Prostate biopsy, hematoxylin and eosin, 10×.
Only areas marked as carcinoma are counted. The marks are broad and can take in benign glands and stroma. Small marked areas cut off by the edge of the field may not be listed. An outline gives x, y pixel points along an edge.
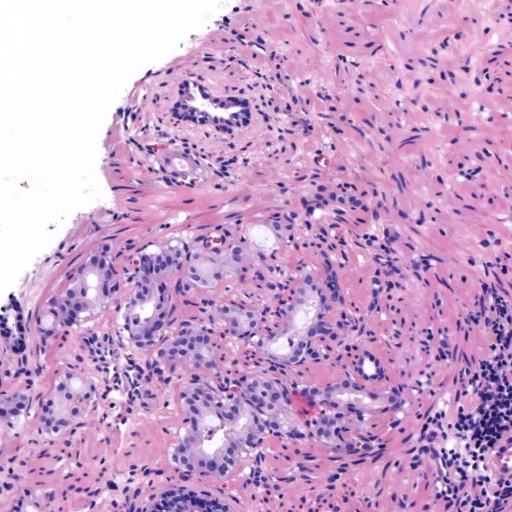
Prostatic adenocarcinoma, Gleason pattern 4 in about 25% of the tissue.
Pattern 4:
0,385 0,425 18,428 34,419 53,439 69,437 94,402 106,404 84,365 82,336 113,323 124,333 131,353 151,349 158,366 192,366 179,389 181,414 166,455 168,470 181,480 230,480 268,437 351,447 351,433 373,429 378,413 408,402 398,387 375,387 344,376 318,386 291,386 289,376 308,346 338,338 324,320 334,300 329,282 305,263 292,272 272,303 256,310 229,289 231,276 245,278 255,268 252,247 236,240 216,252 190,236 160,252 135,253 121,284 111,260 116,245 104,242 90,249 69,284 37,308 18,386